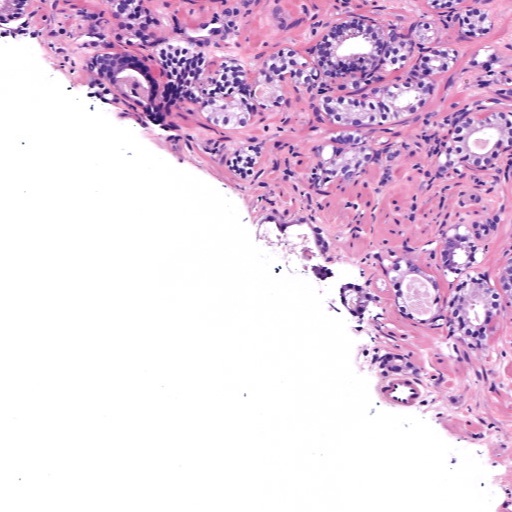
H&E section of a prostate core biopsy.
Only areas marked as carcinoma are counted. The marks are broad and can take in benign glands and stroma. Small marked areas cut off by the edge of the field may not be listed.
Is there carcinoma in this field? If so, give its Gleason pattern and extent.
Yes: prostatic adenocarcinoma, Gleason pattern 3.
Pattern 3 in about 10% of the tissue.